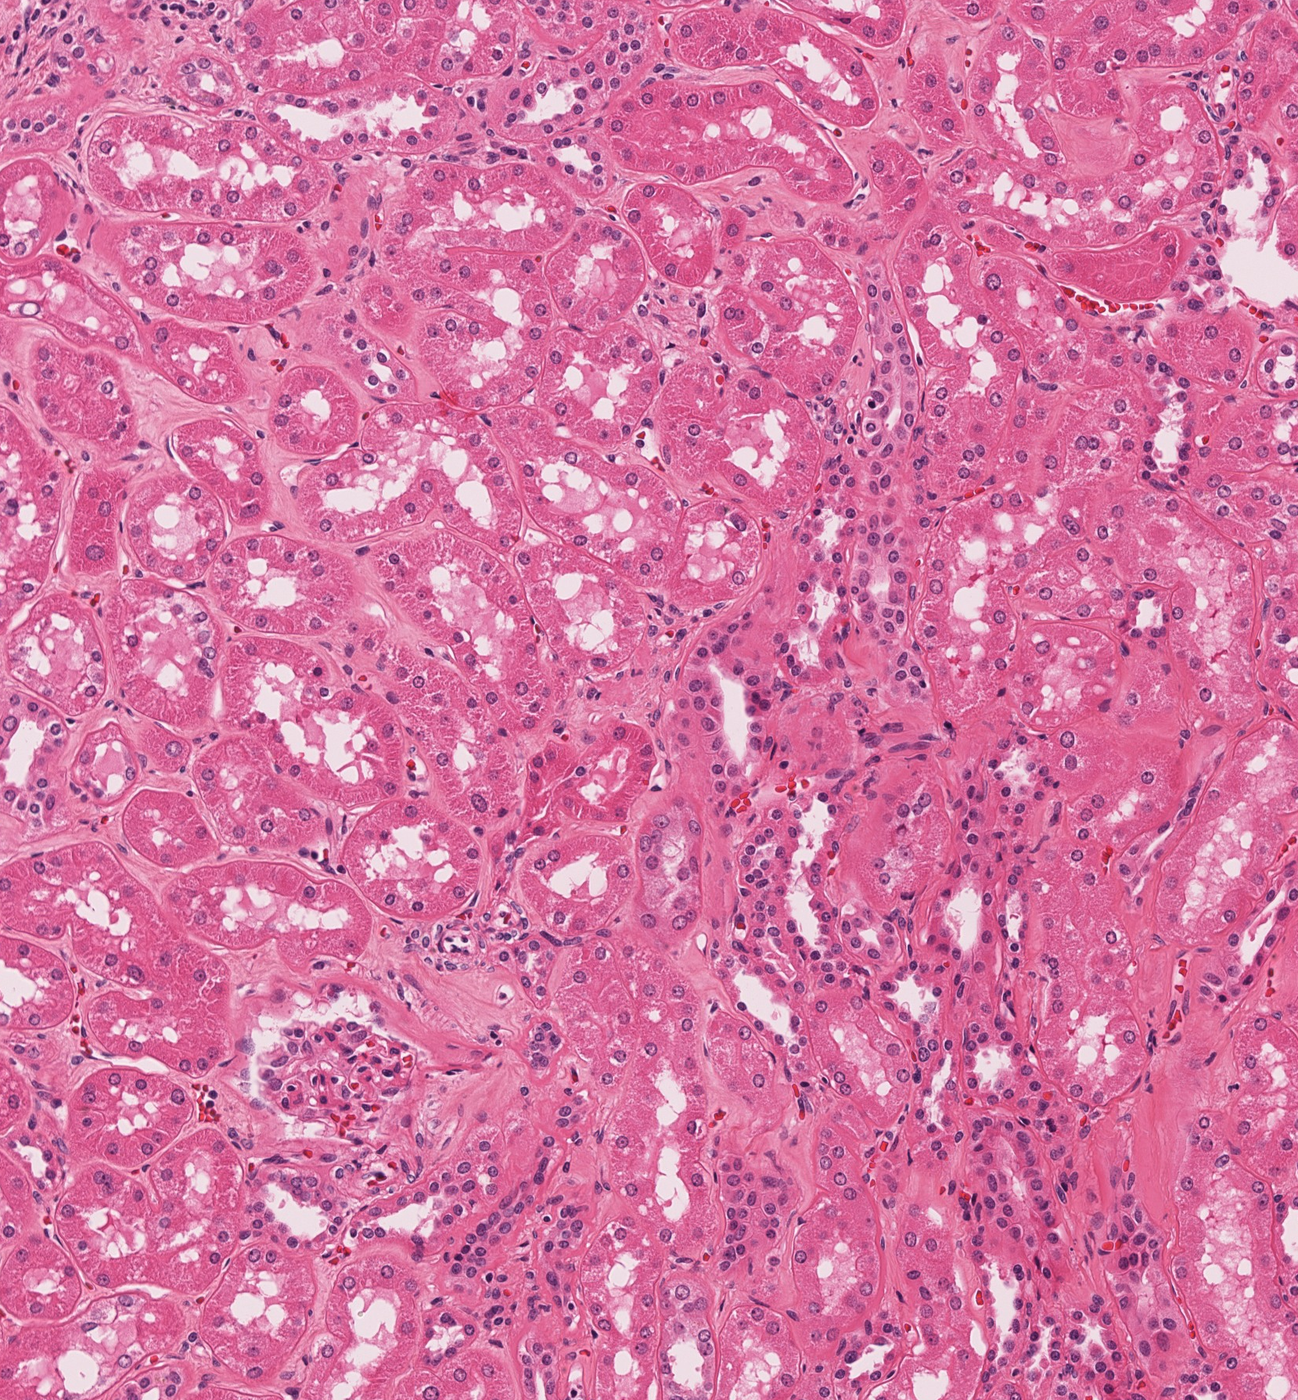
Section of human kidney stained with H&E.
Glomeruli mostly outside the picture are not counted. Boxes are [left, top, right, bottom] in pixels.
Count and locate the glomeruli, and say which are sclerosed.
One normal glomerulus.
Normal:
- [231, 988, 442, 1233]